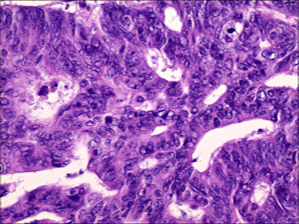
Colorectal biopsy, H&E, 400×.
Impression: colorectal adenocarcinoma.